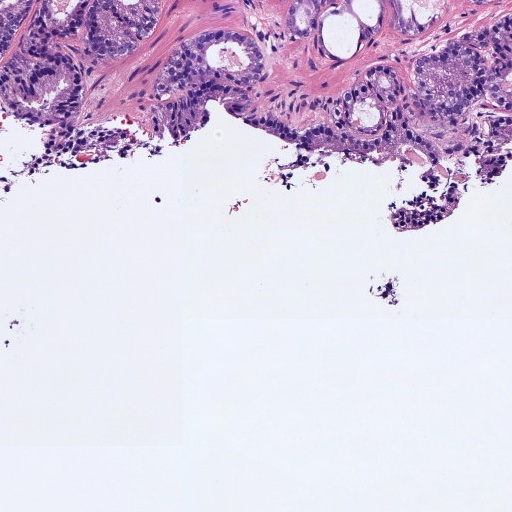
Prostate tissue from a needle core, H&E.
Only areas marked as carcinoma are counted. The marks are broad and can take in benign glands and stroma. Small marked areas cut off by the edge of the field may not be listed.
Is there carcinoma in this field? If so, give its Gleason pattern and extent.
Yes: prostatic adenocarcinoma, Gleason pattern 3.
Pattern 3 in nearly all of the tissue.